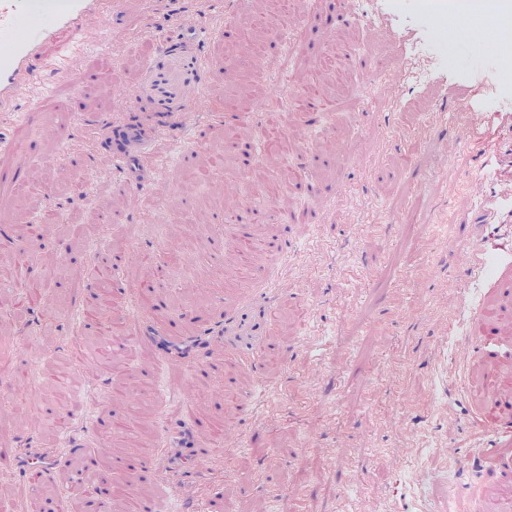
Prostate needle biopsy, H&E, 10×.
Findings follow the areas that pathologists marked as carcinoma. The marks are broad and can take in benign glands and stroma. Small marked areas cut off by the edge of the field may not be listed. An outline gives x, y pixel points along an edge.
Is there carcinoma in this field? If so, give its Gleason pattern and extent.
Benign prostatic tissue; no carcinoma.